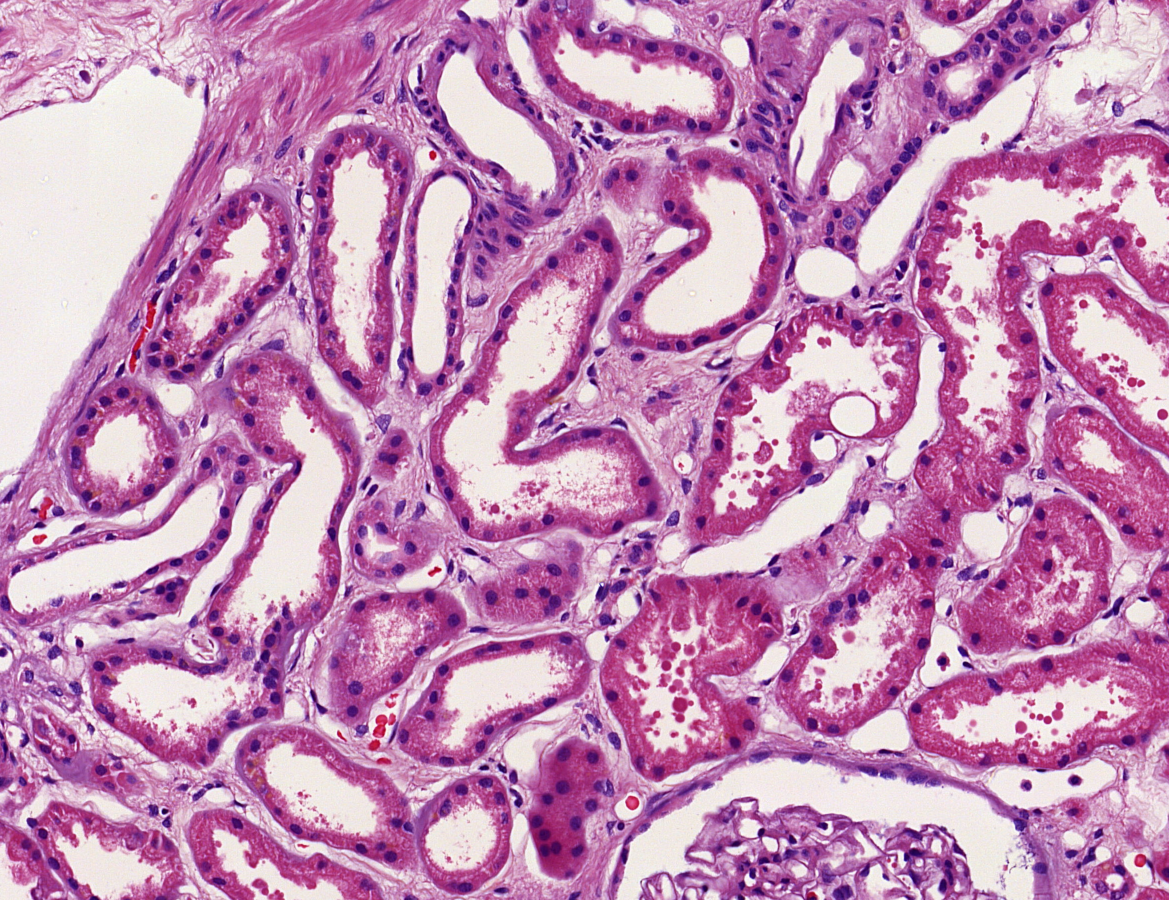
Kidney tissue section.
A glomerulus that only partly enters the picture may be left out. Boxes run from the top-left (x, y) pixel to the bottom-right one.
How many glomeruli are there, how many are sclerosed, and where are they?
One normal glomerulus.
Normal:
- (601, 754) to (1055, 899) (cut by the edge)